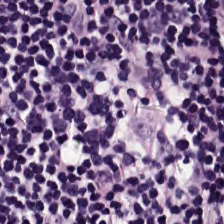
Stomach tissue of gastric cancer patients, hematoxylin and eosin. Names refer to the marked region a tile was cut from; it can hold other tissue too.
Lymphocyte aggregate.